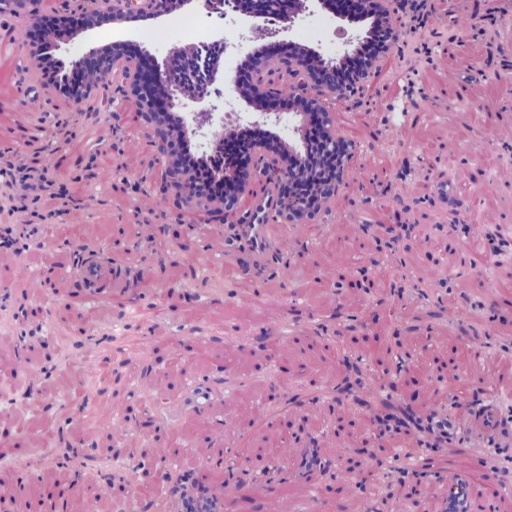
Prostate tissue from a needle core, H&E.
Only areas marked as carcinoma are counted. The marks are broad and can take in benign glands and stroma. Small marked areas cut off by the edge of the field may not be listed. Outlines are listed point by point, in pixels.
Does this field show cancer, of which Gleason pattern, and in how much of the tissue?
No carcinoma. Benign prostate.